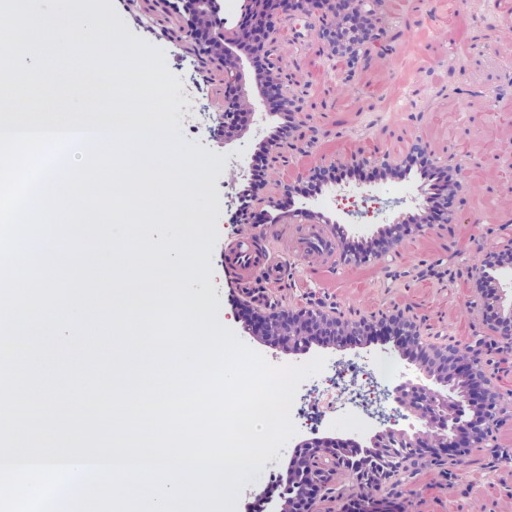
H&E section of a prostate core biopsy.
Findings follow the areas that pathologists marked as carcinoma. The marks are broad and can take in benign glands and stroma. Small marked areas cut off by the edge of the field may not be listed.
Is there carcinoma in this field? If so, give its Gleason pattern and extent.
Benign prostatic tissue; no carcinoma.